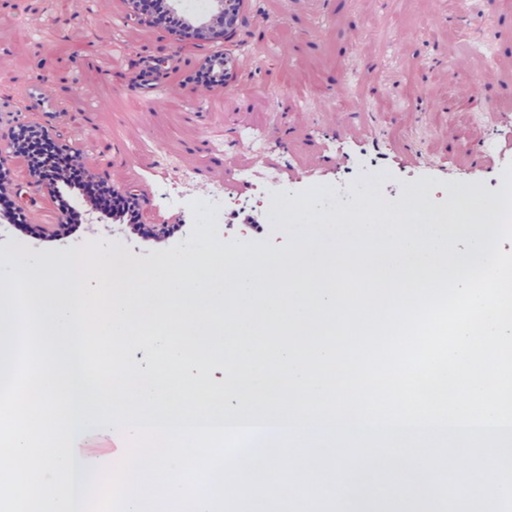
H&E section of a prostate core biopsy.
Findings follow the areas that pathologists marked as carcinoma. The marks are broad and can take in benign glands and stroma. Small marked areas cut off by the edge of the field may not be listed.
Benign prostatic tissue; no carcinoma.